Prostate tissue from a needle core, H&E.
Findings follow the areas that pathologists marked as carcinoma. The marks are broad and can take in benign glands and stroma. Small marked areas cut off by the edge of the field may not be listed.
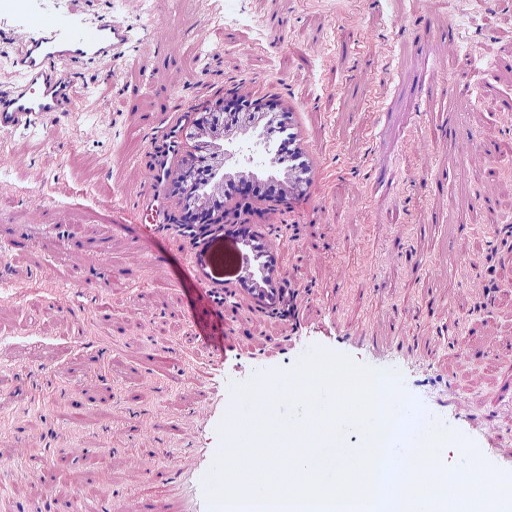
Benign prostatic tissue; no carcinoma.